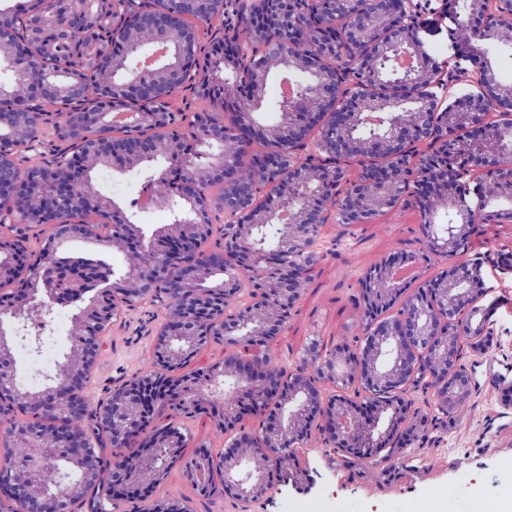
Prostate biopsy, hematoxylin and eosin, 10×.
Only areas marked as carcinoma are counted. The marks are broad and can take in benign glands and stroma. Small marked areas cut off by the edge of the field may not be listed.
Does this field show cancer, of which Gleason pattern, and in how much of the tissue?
Yes: adenocarcinoma of the prostate, Gleason pattern 3.
Pattern 3 in nearly all of the tissue.